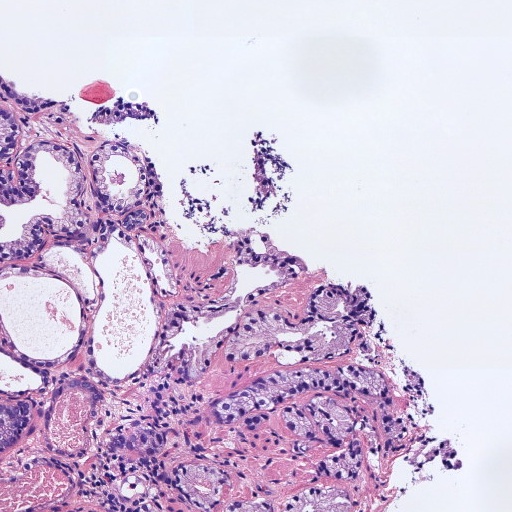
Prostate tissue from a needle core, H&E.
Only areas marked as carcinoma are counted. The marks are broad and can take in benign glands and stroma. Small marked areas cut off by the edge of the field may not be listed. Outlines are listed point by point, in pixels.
Prostatic adenocarcinoma, Gleason pattern 3 in nearly all of the tissue.
Pattern 3:
0,72 0,292 73,302 41,305 70,334 54,355 0,311 0,511 392,511 397,466 412,487 448,472 427,380 363,291 185,175 171,220 140,143